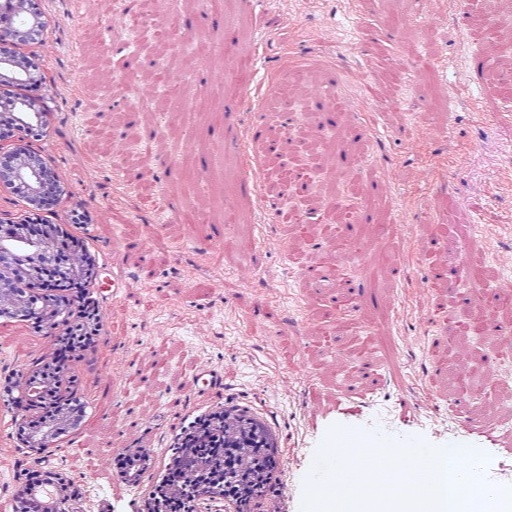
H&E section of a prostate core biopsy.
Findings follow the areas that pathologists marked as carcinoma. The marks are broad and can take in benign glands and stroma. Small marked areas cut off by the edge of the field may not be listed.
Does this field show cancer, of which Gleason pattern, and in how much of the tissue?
Yes: prostatic adenocarcinoma, Gleason pattern 3.
Pattern 3 in about 25% of the tissue.